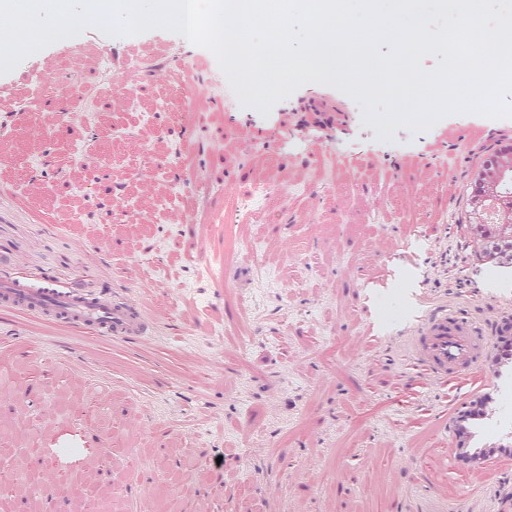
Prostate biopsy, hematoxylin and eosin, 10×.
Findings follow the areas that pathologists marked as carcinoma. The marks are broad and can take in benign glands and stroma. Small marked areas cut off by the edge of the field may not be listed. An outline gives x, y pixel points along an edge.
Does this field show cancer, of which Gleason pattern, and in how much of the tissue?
Yes: adenocarcinoma, Gleason pattern 4.
Pattern 4 in under 5% of the tissue.
No cribriform glands.
Pattern 4:
511,143 498,144 485,154 482,174 468,191 468,224 473,236 468,266 488,268 511,261 511,187 507,186 511,178